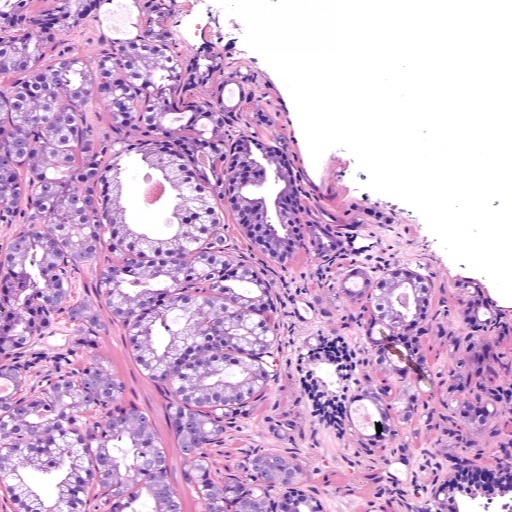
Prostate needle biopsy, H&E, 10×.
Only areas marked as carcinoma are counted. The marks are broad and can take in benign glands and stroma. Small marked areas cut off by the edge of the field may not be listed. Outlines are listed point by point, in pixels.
Prostatic adenocarcinoma, Gleason pattern 4 in about 25% of the tissue.
Pattern 4:
163,39 118,41 90,59 50,61 51,28 0,33 0,428 17,392 108,353 108,252 96,182 104,156 151,118 153,106 185,92 185,57
102,511 139,511 140,501 149,501 150,511 274,511 281,491 296,486 298,475 282,447 253,456 241,449 236,431 196,407 172,407 158,440 171,454 176,471 133,481